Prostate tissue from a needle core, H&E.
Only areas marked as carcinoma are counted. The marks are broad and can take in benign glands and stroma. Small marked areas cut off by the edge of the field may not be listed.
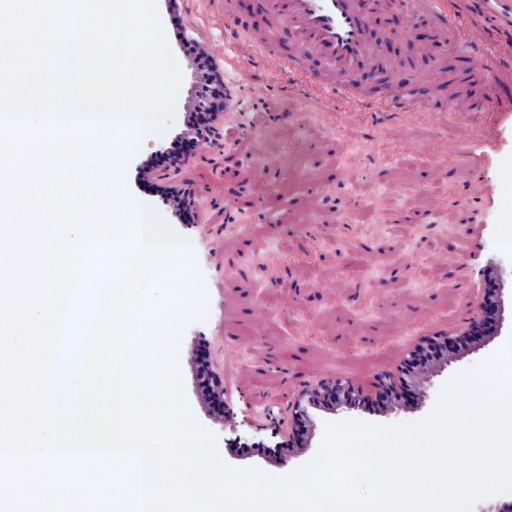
No carcinoma. Benign prostate.